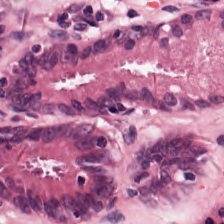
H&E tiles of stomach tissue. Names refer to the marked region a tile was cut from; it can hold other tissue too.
Tumor epithelium.
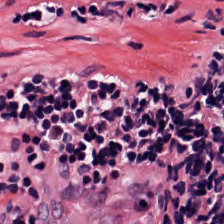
Lymphocyte aggregate.
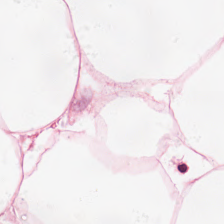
Adipose tissue.
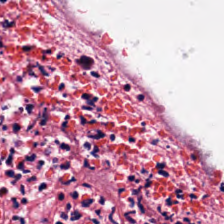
Debris.